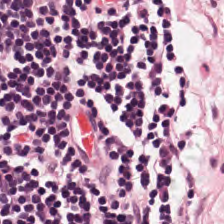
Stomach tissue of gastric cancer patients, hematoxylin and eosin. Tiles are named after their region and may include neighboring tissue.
Region of lymphocyte aggregate.
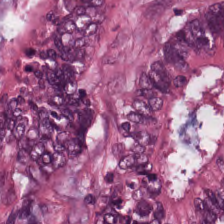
Region of tumor epithelium.